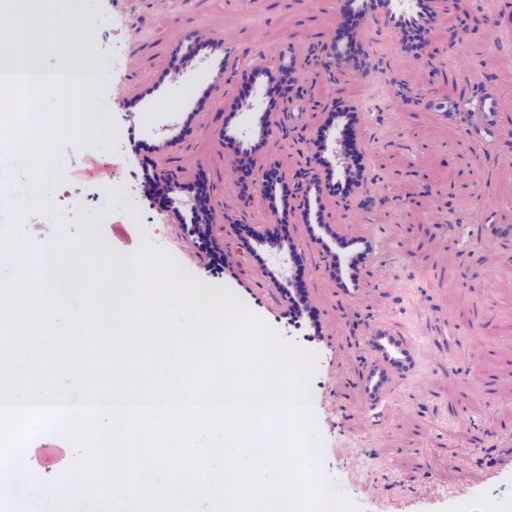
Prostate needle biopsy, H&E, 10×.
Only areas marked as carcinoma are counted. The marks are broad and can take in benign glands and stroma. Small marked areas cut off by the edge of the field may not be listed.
Benign prostatic tissue; no carcinoma.